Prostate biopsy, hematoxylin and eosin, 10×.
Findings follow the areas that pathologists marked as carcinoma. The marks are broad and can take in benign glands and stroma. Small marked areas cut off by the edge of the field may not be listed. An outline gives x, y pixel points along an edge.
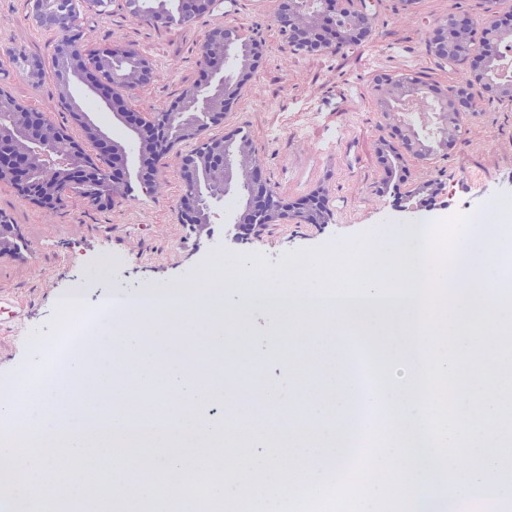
Adenocarcinoma, Gleason pattern 3 in nearly all of the tissue.
Pattern 3:
0,346 58,250 163,276 205,225 272,255 304,225 470,203 511,172 511,0 0,0